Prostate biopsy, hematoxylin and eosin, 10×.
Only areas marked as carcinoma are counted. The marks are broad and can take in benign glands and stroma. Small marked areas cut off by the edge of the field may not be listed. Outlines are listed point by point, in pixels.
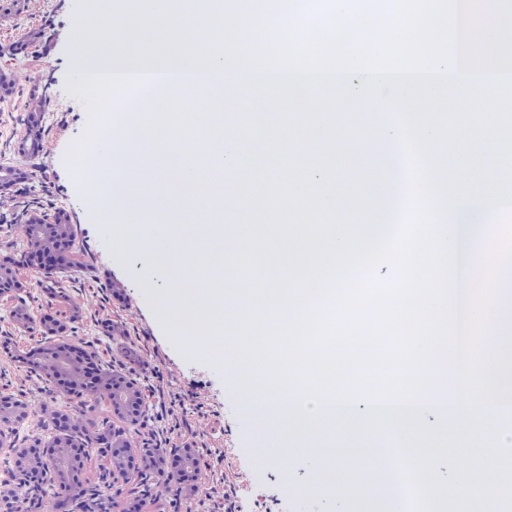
Adenocarcinoma, Gleason pattern 4 in about 85% of the tissue.
Pattern 4:
0,0 0,511 255,511 47,187 32,92 51,2